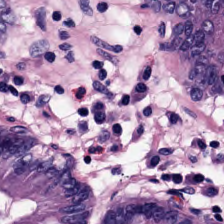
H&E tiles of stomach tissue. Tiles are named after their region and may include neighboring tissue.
Tissue class: normal gastric mucosa.
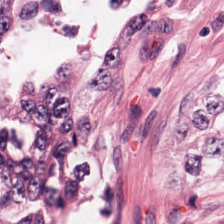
Tissue class: tumor epithelium.